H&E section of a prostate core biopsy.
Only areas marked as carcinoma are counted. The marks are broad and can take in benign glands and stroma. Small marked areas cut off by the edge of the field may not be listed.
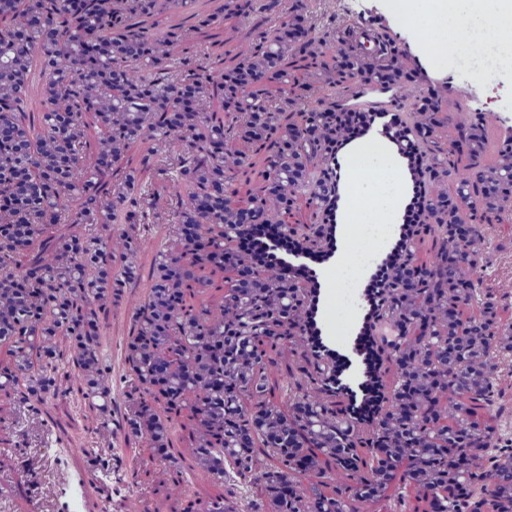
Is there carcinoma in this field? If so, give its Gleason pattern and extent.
Yes: prostatic adenocarcinoma, Gleason pattern 5.
Pattern 5 in about 60% of the tissue.